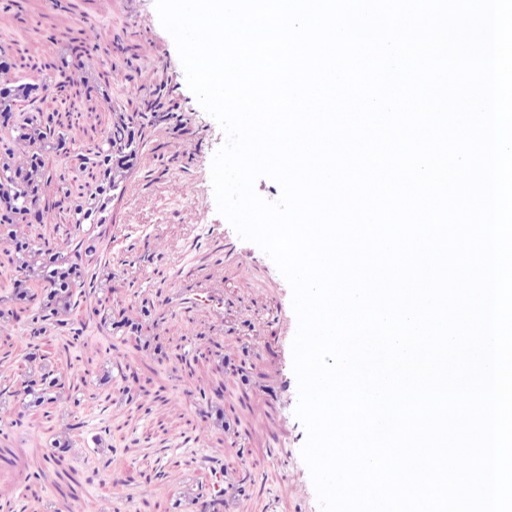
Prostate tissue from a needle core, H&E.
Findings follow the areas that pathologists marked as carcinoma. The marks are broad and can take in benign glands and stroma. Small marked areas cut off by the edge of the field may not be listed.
Prostatic adenocarcinoma, Gleason pattern 5 in nearly all of the tissue.